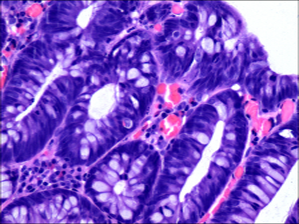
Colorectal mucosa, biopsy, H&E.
Impression: high-grade intraepithelial neoplasia.